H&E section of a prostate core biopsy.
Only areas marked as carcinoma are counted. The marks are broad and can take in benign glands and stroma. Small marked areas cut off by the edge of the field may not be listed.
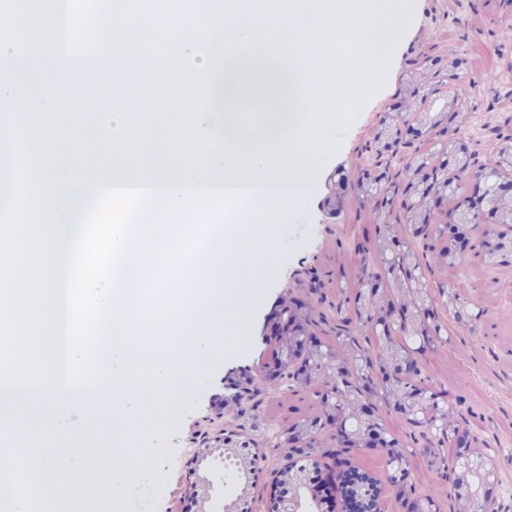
Prostatic adenocarcinoma, Gleason pattern 4 in about 75% of the tissue.
No cribriform glands.